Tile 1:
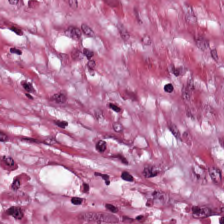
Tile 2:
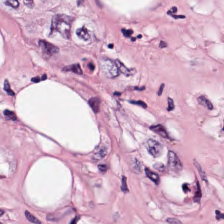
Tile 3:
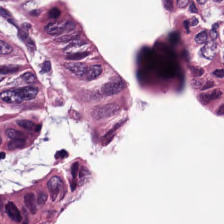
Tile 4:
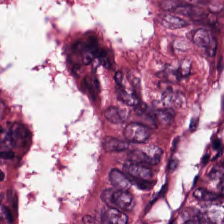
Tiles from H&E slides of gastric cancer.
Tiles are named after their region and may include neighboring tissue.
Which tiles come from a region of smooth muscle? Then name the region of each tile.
None of them.
Tile 1: stroma.
Tile 2: stroma.
Tile 3: tumor epithelium.
Tile 4: tumor epithelium.